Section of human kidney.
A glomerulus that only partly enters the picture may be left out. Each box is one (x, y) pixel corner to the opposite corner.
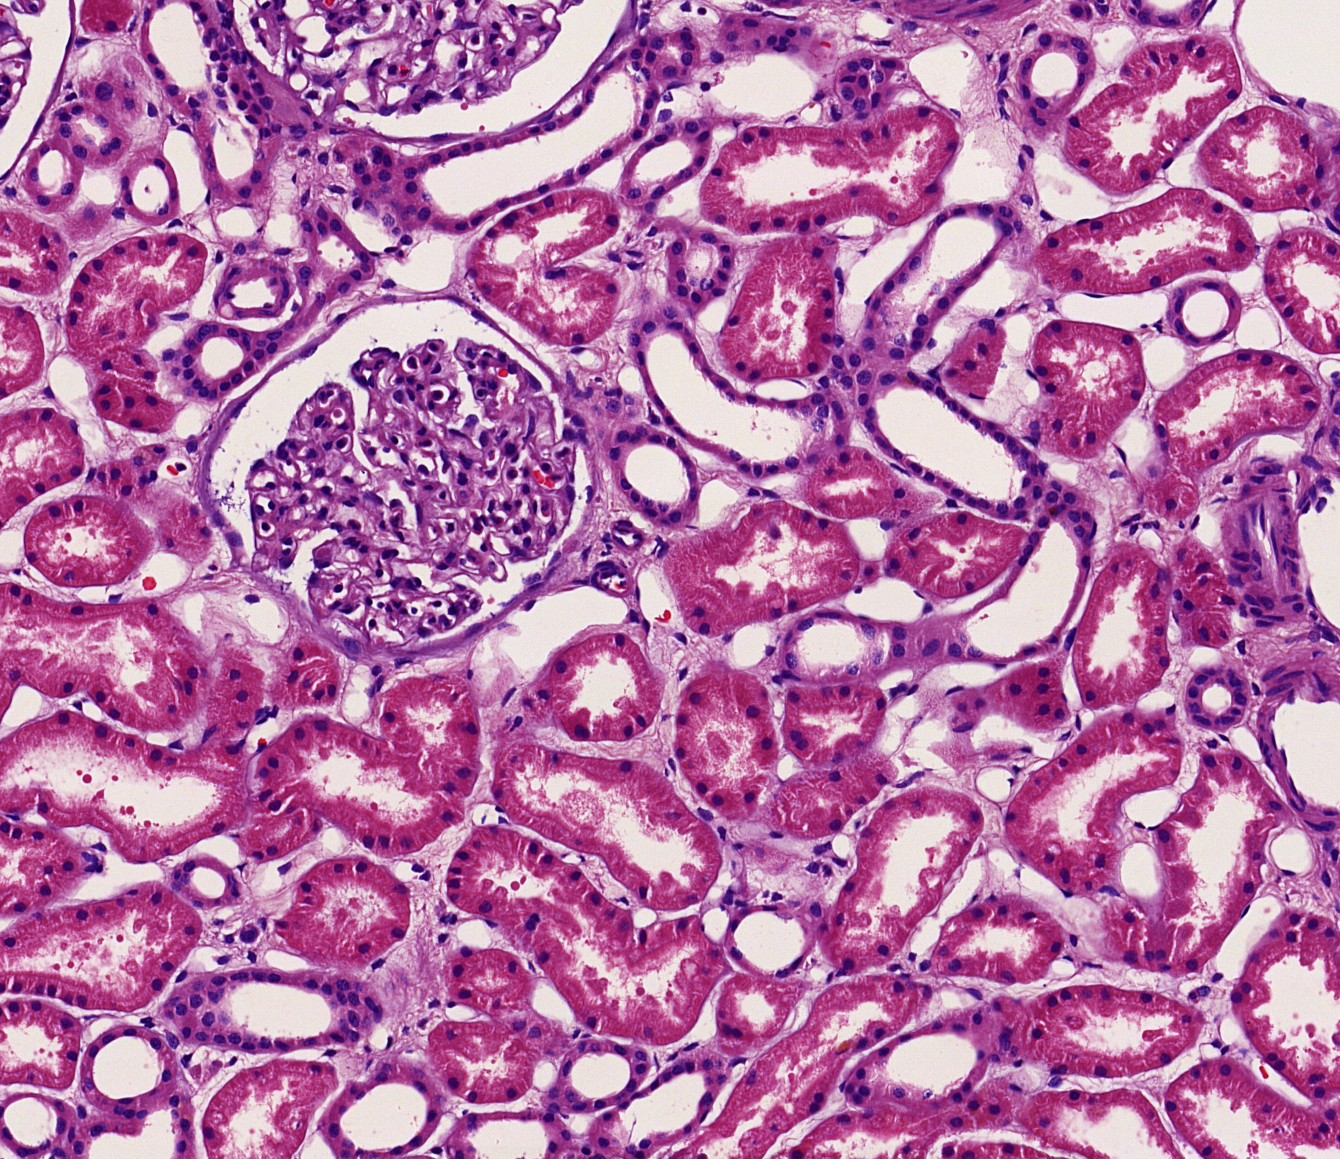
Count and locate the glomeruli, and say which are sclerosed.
2 glomeruli, none sclerosed.
Normal:
- (209, 276) to (593, 672)
- (234, 0) to (657, 181) (cut by the edge)